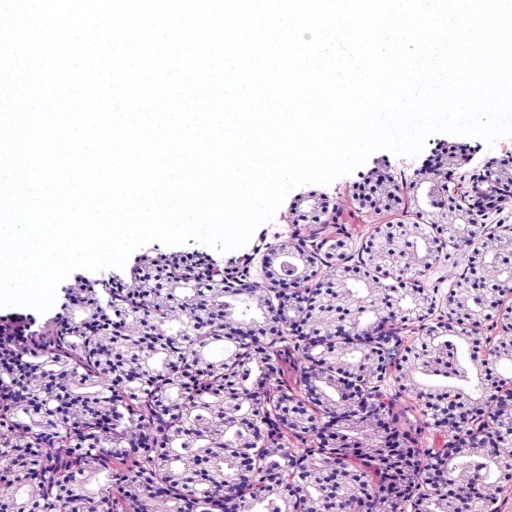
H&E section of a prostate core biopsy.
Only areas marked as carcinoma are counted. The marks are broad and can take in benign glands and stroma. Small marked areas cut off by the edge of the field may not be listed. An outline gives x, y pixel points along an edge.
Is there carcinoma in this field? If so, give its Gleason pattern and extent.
Yes: adenocarcinoma, Gleason pattern 4.
Pattern 4 in nearly all of the tissue.
Pattern 4:
511,156 0,330 0,511 511,511